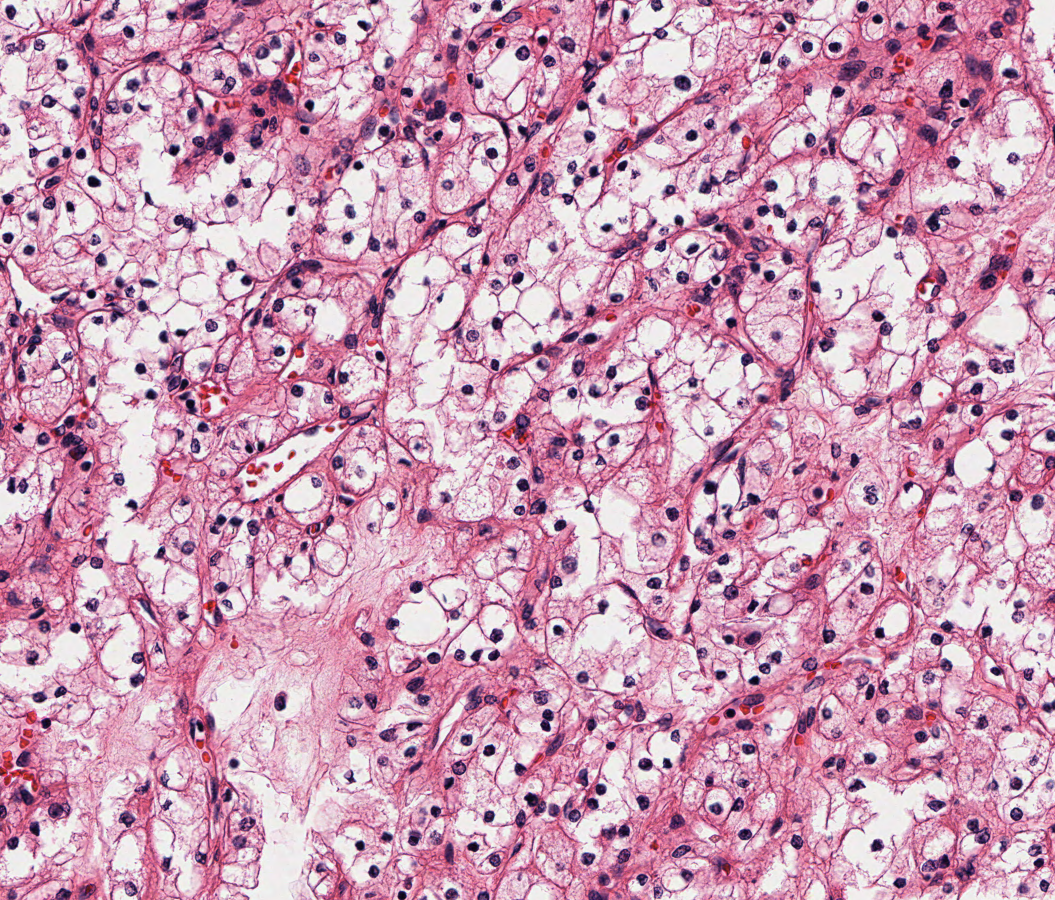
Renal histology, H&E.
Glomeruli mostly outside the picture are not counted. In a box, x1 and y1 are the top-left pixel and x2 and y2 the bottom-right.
This field holds no glomerulus.